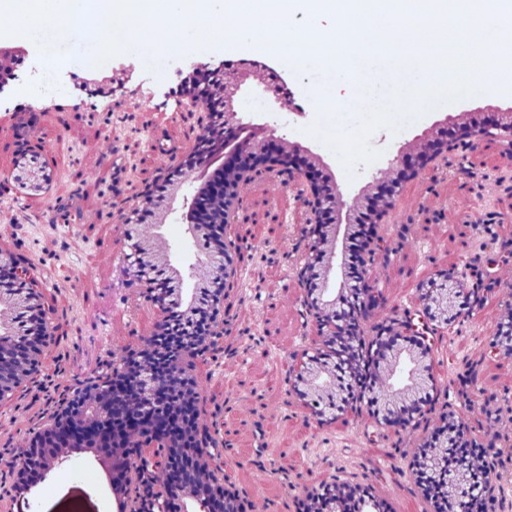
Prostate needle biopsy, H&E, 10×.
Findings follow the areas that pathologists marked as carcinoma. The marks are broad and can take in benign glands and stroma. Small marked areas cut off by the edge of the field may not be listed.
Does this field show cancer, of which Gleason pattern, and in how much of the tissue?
Benign prostatic tissue; no carcinoma.